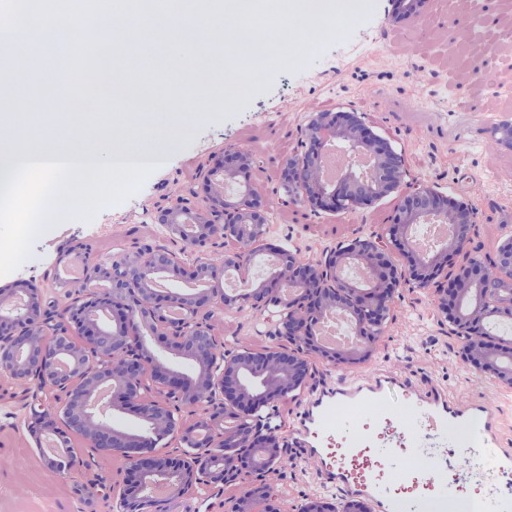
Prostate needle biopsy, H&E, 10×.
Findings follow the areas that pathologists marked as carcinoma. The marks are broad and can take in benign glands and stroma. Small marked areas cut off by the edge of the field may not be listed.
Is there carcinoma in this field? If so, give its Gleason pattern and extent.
Yes: adenocarcinoma, Gleason pattern 3.
Pattern 3 in about 80% of the tissue.